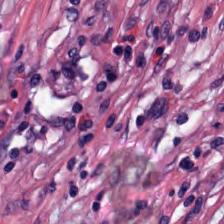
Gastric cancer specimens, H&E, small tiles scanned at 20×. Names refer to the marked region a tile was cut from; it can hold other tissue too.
Stroma.
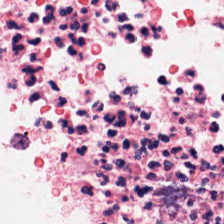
Debris.